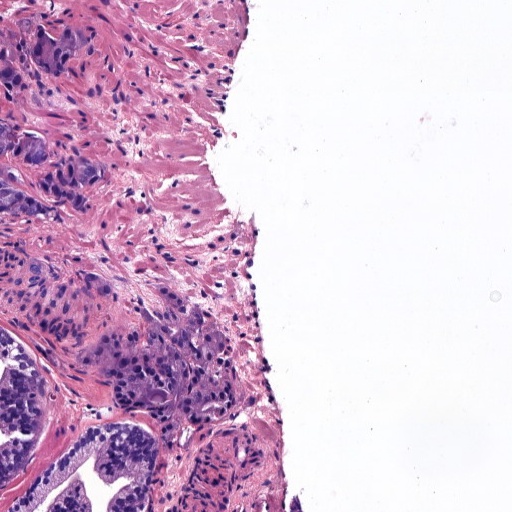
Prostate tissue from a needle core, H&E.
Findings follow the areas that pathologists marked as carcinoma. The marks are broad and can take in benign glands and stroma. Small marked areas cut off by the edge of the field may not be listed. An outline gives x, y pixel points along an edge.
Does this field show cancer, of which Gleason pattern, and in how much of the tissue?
Yes: adenocarcinoma, Gleason patterns 4 and 3.
Pattern 4 in about 20% and pattern 3 in about 10% of the tissue.
Cribriform pattern: absent.
Pattern 4:
0,119 0,217 43,217 66,204 89,211 83,188 101,180 101,166 65,158 43,176 39,168 50,155 47,138 38,131 18,131
85,34 78,27 69,27 53,38 35,20 21,15 15,20 15,29 20,38 0,46 0,85 20,93 25,92 23,79 34,71 49,77 61,77 65,60 88,42
239,401 228,374 232,360 224,358 227,346 224,331 208,329 199,346 193,343 193,336 204,319 200,306 178,329 179,317 172,311 139,307 140,323 130,329 123,340 104,333 75,360 79,373 102,374 113,383 113,405 117,410 148,413 168,439 179,434 185,427 185,420 198,429 204,424 222,421
Pattern 3:
0,332 0,511 150,511 158,462 144,436 131,429 99,427 55,459 39,458 41,380